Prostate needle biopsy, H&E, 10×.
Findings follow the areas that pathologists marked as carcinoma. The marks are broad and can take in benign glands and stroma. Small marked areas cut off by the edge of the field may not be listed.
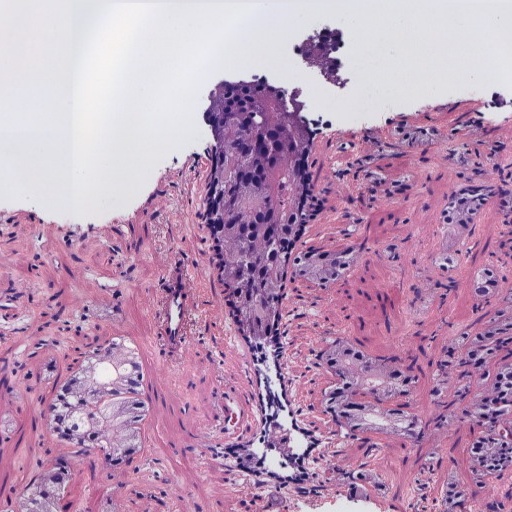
Prostatic adenocarcinoma, Gleason pattern 5 in about 30% and pattern 4 in about 5% of the tissue.